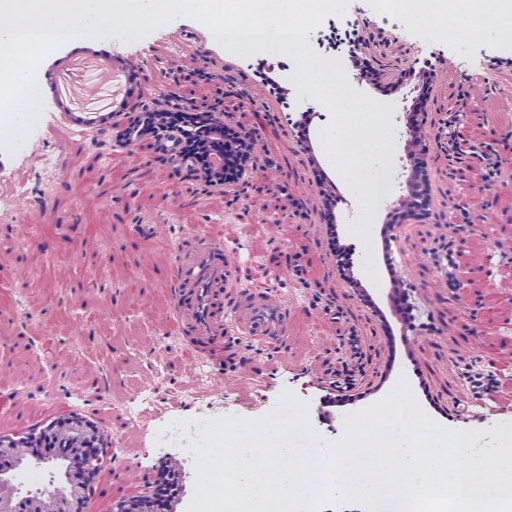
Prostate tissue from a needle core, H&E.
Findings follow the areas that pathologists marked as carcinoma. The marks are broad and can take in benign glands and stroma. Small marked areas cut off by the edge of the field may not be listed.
No carcinoma. Benign prostate.